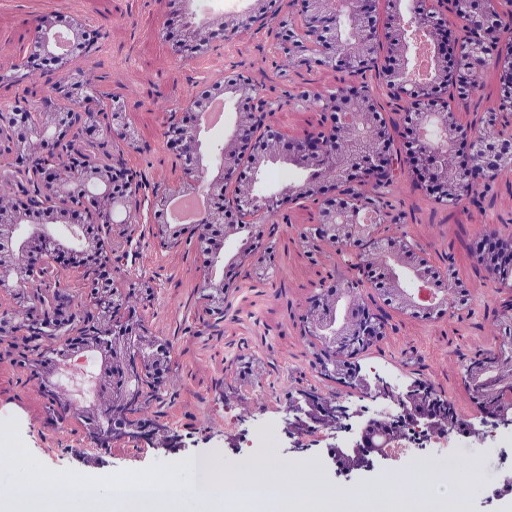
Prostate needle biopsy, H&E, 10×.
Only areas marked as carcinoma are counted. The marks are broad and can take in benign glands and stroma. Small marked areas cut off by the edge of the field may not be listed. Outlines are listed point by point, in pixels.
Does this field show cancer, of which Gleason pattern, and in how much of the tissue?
Yes: prostatic adenocarcinoma, Gleason pattern 4.
Pattern 4 in about 80% of the tissue.
No cribriform glands.
Pattern 4:
(21, 27) (0, 69) (0, 368) (68, 445) (170, 441) (189, 341) (234, 403) (272, 411) (246, 313) (297, 267) (295, 330) (331, 389) (386, 333) (481, 314) (456, 397) (511, 411) (511, 0) (157, 0) (159, 62) (261, 54) (151, 116) (94, 62) (102, 11)